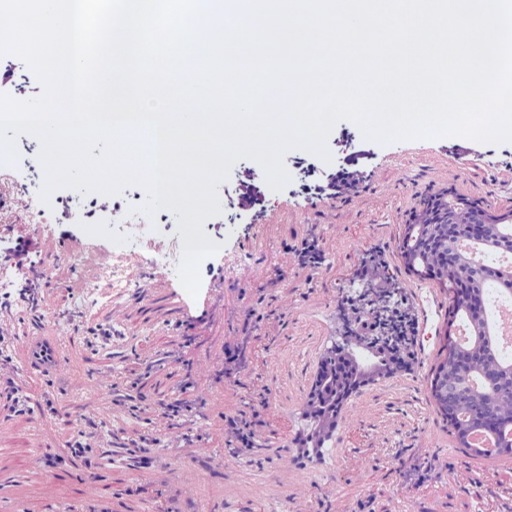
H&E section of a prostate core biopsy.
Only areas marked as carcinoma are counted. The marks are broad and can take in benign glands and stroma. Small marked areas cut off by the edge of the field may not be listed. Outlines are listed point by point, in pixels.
Prostatic adenocarcinoma, Gleason pattern 4 in about 30% of the tissue.
There is a cribriform component.
Pattern 4:
(435, 170) (361, 248) (312, 357) (277, 363) (322, 382) (311, 465) (337, 472) (362, 428) (412, 389) (457, 469) (479, 470) (440, 511) (487, 511) (511, 483) (511, 182)